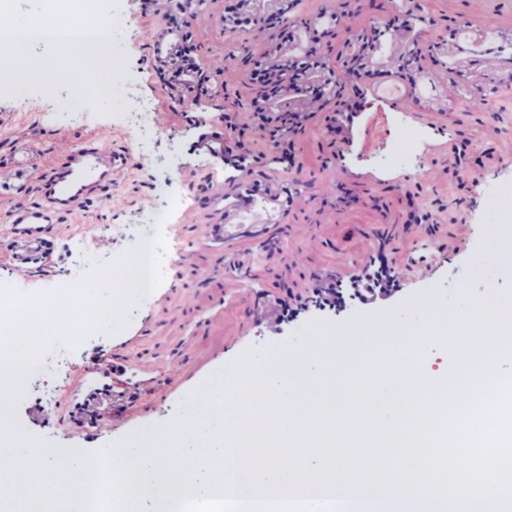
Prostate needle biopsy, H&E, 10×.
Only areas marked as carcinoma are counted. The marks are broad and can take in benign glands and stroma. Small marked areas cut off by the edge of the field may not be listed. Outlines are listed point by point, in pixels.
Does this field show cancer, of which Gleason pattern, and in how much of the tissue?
Yes: adenocarcinoma, Gleason pattern 4.
Pattern 4 in about 35% of the tissue.
Pattern 4:
145,0 162,84 205,113 209,168 196,199 211,235 225,244 278,235 293,222 300,197 276,184 262,156 237,139 236,89 216,60 219,40 254,40 249,124 283,158 296,155 303,133 322,117 332,134 326,158 342,153 372,96 462,117 464,105 502,100 511,91 511,30 476,16 434,13 416,0